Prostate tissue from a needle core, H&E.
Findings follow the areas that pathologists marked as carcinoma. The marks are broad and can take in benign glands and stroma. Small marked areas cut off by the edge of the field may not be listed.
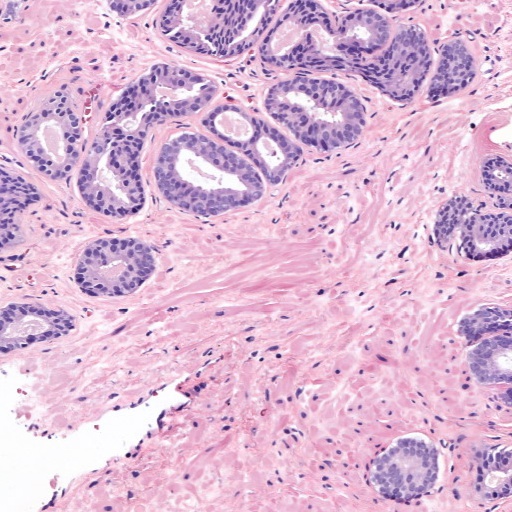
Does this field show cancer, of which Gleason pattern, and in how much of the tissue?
Yes: prostatic adenocarcinoma, Gleason patterns 3 and 4.
Pattern 3 in about 25% and pattern 4 in under 5% of the tissue.